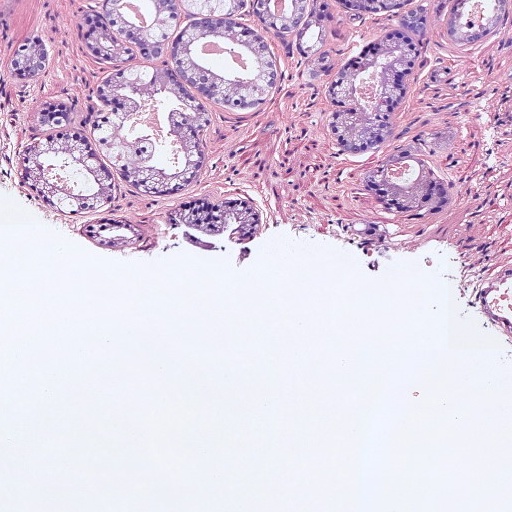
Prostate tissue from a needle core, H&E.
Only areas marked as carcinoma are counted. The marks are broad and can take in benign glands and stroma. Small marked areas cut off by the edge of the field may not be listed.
Adenocarcinoma, Gleason pattern 3 in about 60% of the tissue.